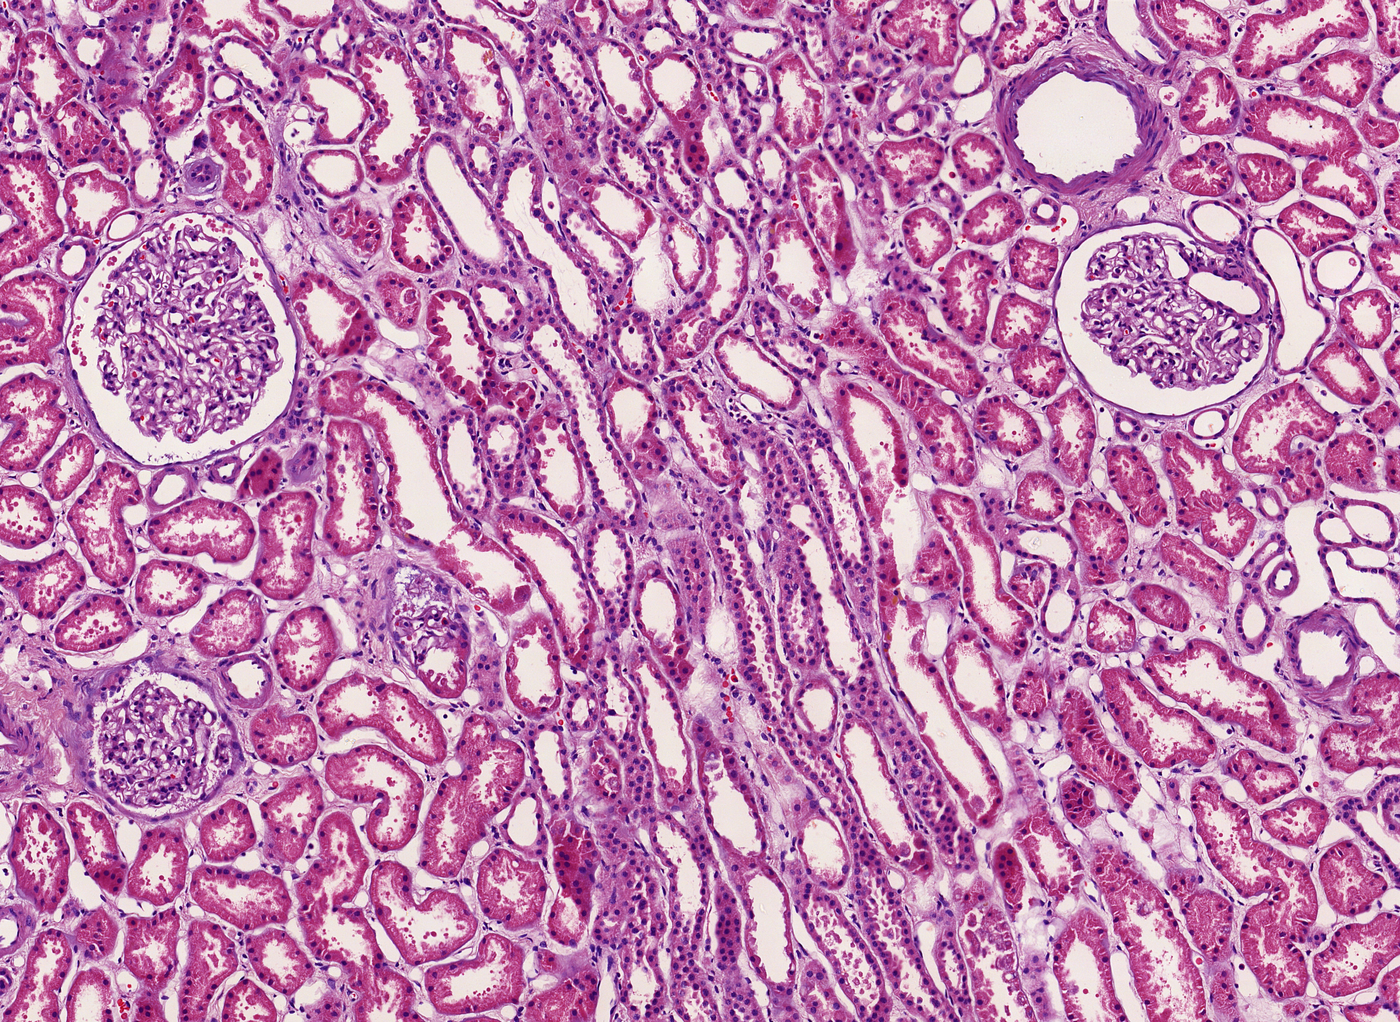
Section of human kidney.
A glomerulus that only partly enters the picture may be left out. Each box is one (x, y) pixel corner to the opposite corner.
Normal glomerulus: (57, 207) to (308, 474)
Normal glomerulus: (76, 664) to (242, 826)
Normal glomerulus: (1046, 219) to (1282, 432)
3 glomeruli, none sclerosed.